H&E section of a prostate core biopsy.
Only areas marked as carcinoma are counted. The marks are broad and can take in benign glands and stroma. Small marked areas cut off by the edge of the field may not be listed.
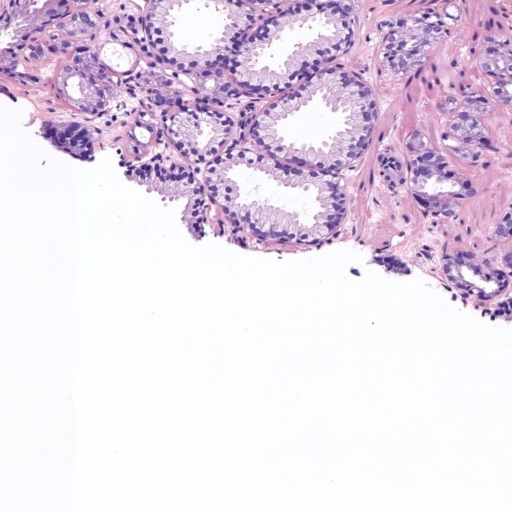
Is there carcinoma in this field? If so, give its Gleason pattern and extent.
Yes: prostatic adenocarcinoma, Gleason pattern 4.
Pattern 4 in about 20% of the tissue.
No cribriform glands.